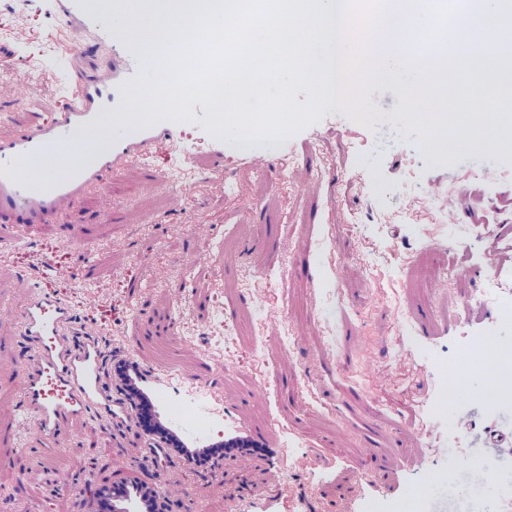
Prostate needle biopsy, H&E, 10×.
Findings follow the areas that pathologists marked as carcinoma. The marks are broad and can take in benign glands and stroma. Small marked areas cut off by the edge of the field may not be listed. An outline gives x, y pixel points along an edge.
Benign prostatic tissue; no carcinoma.